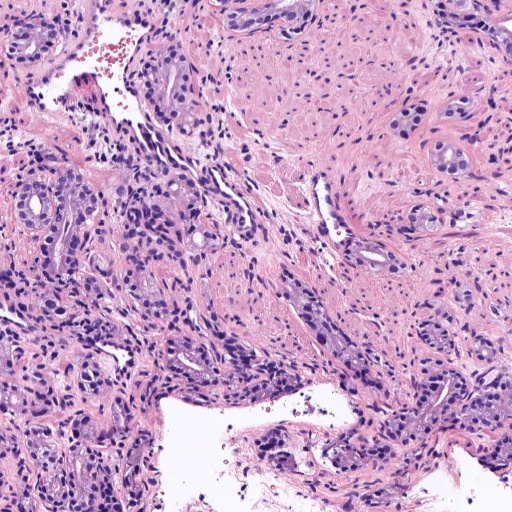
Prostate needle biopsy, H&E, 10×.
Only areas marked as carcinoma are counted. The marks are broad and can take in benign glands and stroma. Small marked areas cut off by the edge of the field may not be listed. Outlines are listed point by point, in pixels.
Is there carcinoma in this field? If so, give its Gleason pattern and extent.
Yes: adenocarcinoma, Gleason patterns 4 and 3.
Pattern 4 in about 10% and pattern 3 in under 5% of the tissue.
No cribriform glands.
Pattern 4:
0,332 0,502 12,495 0,511 148,511 151,432 98,360 57,365 45,350 20,352
434,0 438,19 448,26 477,35 492,54 511,62 511,10 497,12 502,0
Pattern 3:
24,19 22,22 16,23 13,26 10,37 4,45 4,50 10,61 15,65 28,66 29,68 31,66 37,66 38,68 41,63 46,62 55,53 60,38 57,26 48,19
79,166 64,166 49,186 41,179 27,179 14,194 16,225 45,233 38,250 39,271 47,284 63,285 76,272 80,238 97,207
216,15 216,25 227,37 260,32 277,43 287,44 298,41 309,31 315,0 242,1 220,9